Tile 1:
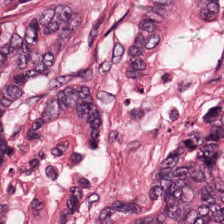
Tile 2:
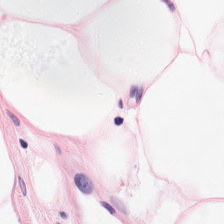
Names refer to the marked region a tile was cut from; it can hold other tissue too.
Gastric cancer specimens, H&E, small tiles scanned at 20×.
Tile 1: tumor epithelium.
Tile 2: adipose tissue.